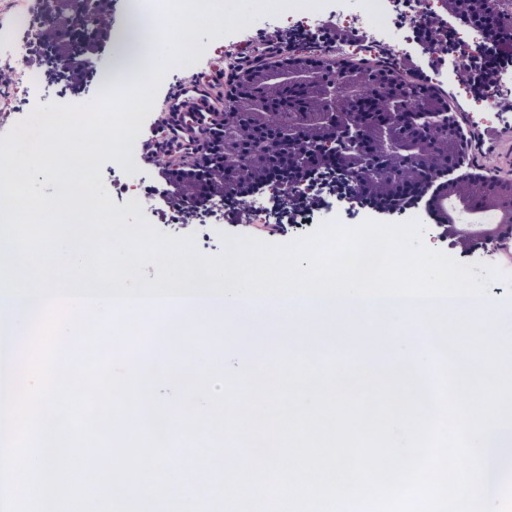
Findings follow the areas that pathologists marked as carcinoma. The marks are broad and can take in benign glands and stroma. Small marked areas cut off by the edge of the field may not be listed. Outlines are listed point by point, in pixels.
Prostate tissue from a needle core, H&E.
Adenocarcinoma of the prostate, Gleason pattern 4 in about 70% of the tissue.
Cribriform glands are present.
Pattern 4:
31,0 24,13 24,57 42,83 61,94 75,94 90,79 105,50 116,0
511,0 384,0 434,55 438,75 475,105 474,131 379,42 335,24 285,17 222,54 207,79 193,152 163,170 167,215 229,218 278,189 394,215 438,193 478,138 511,116